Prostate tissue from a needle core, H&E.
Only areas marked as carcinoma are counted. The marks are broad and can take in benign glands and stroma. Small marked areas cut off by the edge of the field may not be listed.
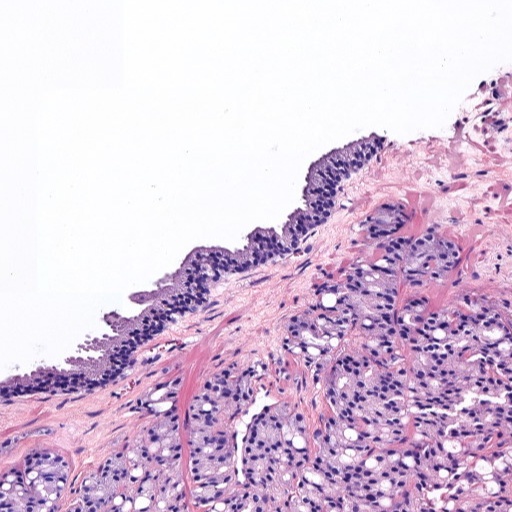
Diagnosis: prostatic adenocarcinoma
Gleason pattern 4: about 60% of the tissue
Cribriform pattern: absent.